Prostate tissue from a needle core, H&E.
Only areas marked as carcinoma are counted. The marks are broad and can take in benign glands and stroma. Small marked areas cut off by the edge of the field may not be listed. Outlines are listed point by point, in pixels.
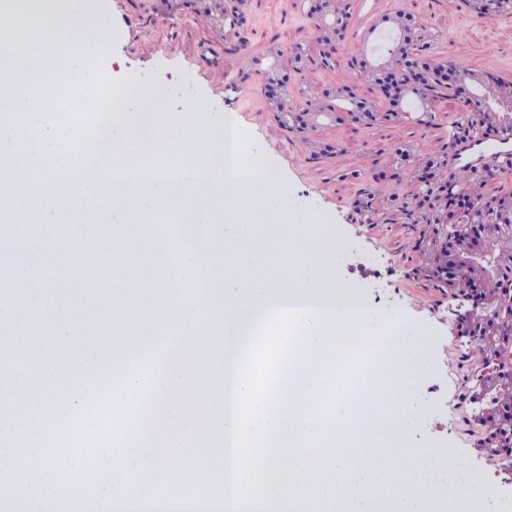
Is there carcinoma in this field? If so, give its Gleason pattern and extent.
Yes: adenocarcinoma, Gleason pattern 4.
Pattern 4 in about 70% of the tissue.
Pattern 4:
143,0 153,15 155,30 180,18 203,27 205,33 197,46 199,64 209,74 227,72 225,62 229,64 225,82 229,109 243,110 257,86 264,84 277,124 283,121 285,108 299,87 319,76 337,54 359,0
380,12 299,104 291,137 343,141 381,124 416,133 424,160 387,201 383,245 424,286 428,309 452,322 460,418 511,482 511,76 464,40 451,52 421,48 404,12